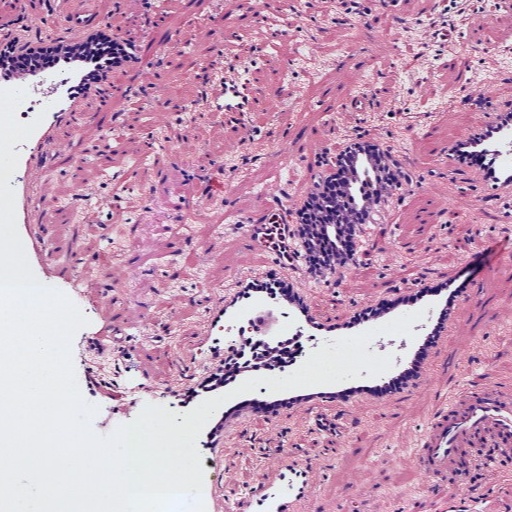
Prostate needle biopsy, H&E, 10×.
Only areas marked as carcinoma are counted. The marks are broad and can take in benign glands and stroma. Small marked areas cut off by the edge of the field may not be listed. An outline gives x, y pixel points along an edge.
Benign prostatic tissue; no carcinoma.